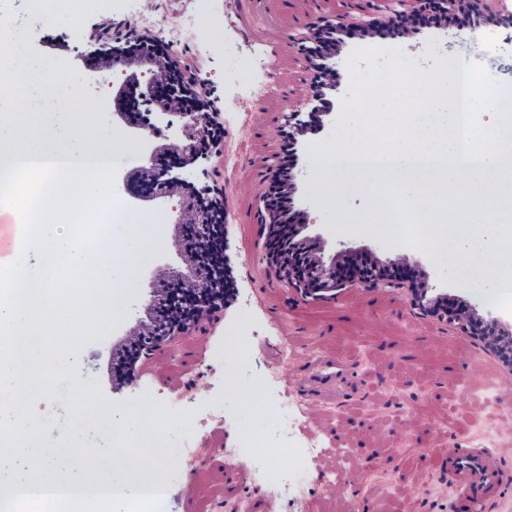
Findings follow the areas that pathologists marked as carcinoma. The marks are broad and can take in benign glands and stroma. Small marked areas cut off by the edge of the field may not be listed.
Prostate needle biopsy, H&E, 10×.
Benign prostatic tissue; no carcinoma.